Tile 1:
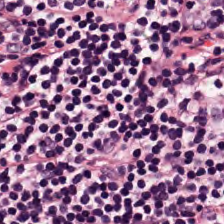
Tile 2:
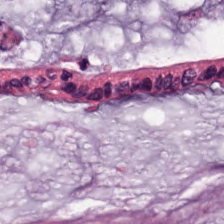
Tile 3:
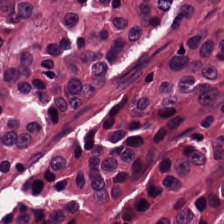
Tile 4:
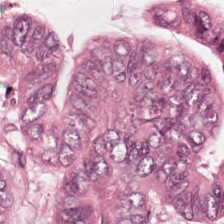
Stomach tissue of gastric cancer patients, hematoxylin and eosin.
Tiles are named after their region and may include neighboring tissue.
Tile 1: lymphocyte aggregate.
Tile 2: mucin.
Tile 3: tumor epithelium.
Tile 4: tumor epithelium.